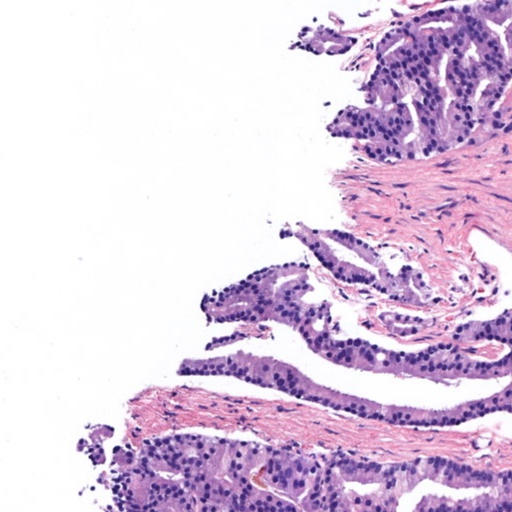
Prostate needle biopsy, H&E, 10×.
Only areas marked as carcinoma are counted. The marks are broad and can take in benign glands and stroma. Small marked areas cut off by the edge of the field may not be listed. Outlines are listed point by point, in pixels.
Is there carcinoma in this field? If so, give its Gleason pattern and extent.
Yes: adenocarcinoma, Gleason pattern 4.
Pattern 4 in about 35% of the tissue.
Cribriform pattern: absent.
Pattern 4:
103,511 511,511 509,472 429,453 347,461 202,422 118,447
511,0 454,5 396,24 372,50 362,97 338,113 328,135 366,145 382,165 406,165 386,160 462,144 498,111 511,86